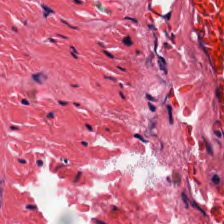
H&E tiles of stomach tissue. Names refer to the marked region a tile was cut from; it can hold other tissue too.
Tissue type: smooth muscle.